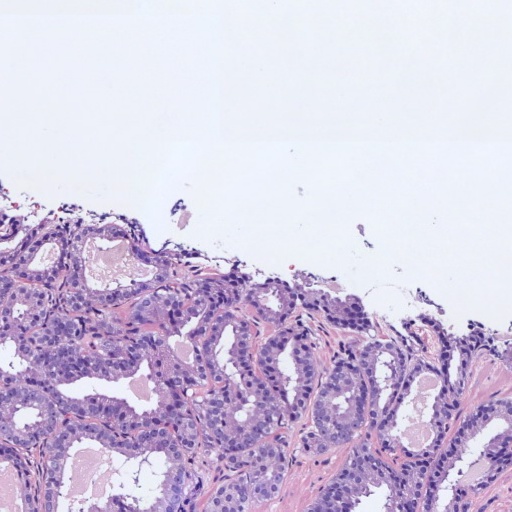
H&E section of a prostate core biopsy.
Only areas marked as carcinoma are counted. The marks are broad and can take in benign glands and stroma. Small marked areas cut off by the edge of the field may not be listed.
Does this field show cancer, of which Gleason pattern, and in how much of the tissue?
Yes: adenocarcinoma of the prostate, Gleason pattern 3.
Pattern 3 in nearly all of the tissue.